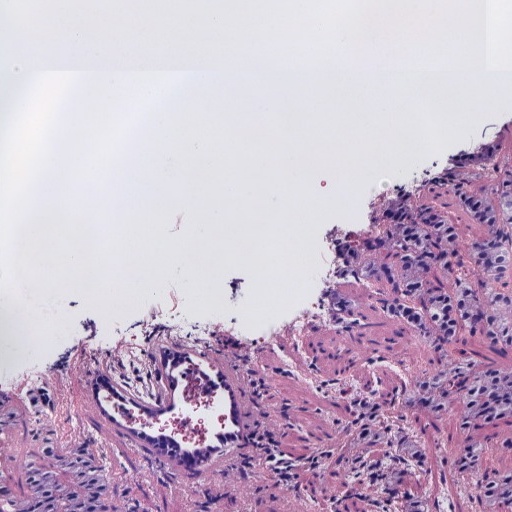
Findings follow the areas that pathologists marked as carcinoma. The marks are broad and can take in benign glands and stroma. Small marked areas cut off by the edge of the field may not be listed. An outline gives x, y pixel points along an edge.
Prostate tissue from a needle core, H&E.
Adenocarcinoma, Gleason pattern 5 in about 45% of the tissue.
Pattern 5:
(0, 393) (0, 511) (168, 511) (149, 467) (126, 445) (70, 430) (27, 436) (19, 425) (26, 407)
(511, 168) (497, 177) (496, 215) (455, 183) (455, 202) (471, 222) (462, 231) (440, 206) (395, 197) (386, 209) (393, 229) (334, 249) (383, 315) (408, 326) (432, 369) (393, 406) (336, 385) (355, 428) (347, 473) (403, 511) (511, 511)